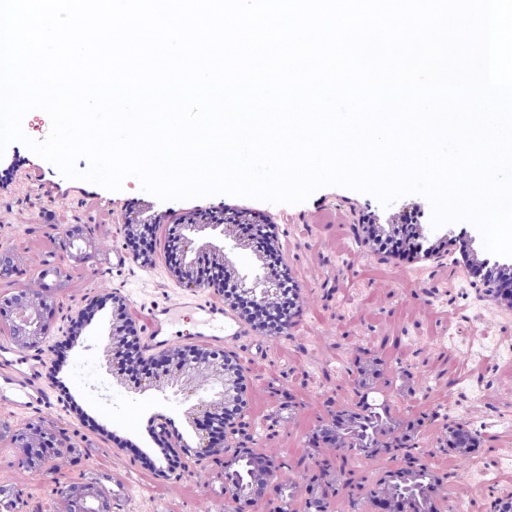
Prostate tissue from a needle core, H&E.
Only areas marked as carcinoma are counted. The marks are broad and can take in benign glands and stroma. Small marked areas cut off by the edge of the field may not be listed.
Adenocarcinoma, Gleason pattern 3 in about 40% of the tissue.